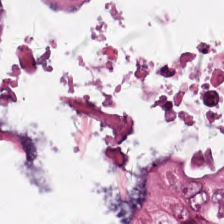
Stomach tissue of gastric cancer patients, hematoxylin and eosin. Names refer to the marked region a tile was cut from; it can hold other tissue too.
Debris.
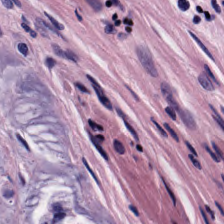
Muscle.
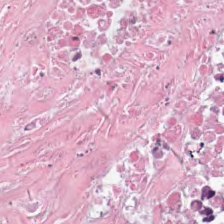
Debris.
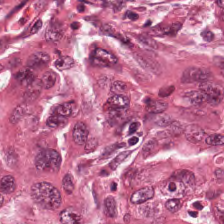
Tumor epithelium.
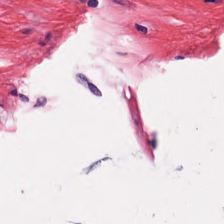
Muscle.
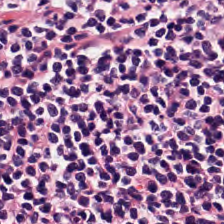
Lymphocyte aggregate.
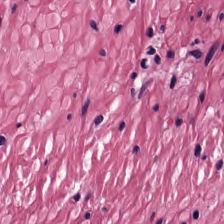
Muscle.
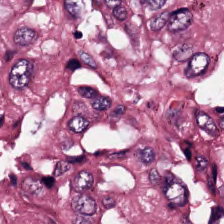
Tumor epithelium.